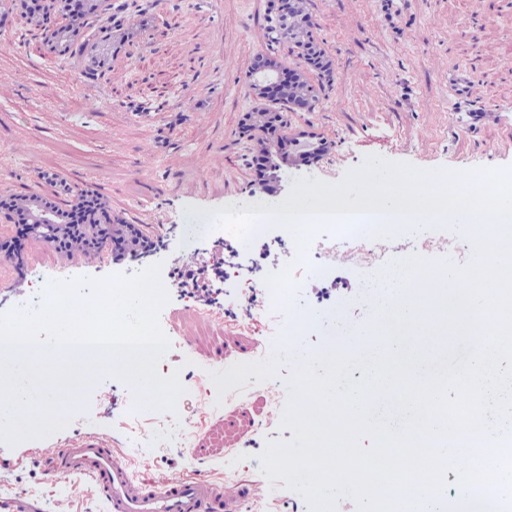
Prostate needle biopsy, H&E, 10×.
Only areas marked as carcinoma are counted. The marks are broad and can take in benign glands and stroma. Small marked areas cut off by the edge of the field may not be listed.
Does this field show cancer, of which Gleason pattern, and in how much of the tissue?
Yes: adenocarcinoma, Gleason pattern 4.
Pattern 4 in about 35% of the tissue.
No cribriform glands.